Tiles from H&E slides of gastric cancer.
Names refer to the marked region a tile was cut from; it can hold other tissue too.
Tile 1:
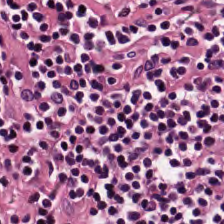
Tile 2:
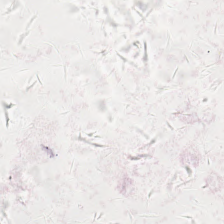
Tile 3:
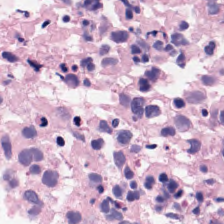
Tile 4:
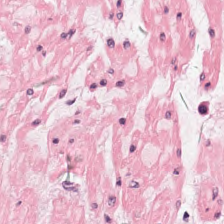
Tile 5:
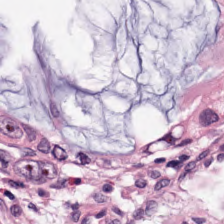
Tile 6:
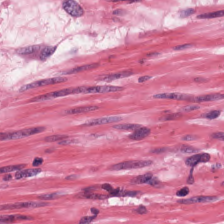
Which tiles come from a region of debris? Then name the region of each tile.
Tile 3.
Tile 1: lymphocyte aggregate.
Tile 2: mucus.
Tile 3: debris.
Tile 4: muscle.
Tile 5: mucus.
Tile 6: muscle.